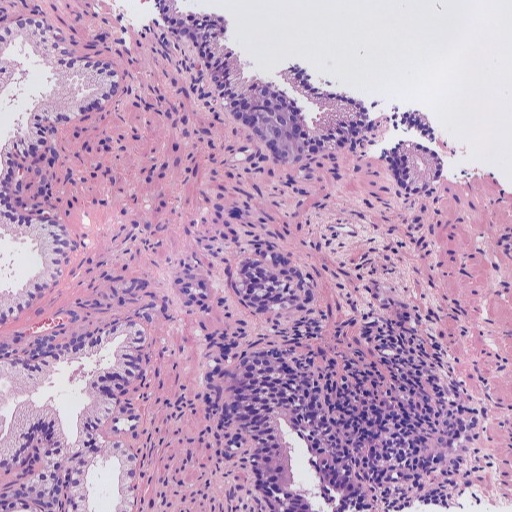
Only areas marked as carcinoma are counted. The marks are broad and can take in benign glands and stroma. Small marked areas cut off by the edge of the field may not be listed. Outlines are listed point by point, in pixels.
Prostate needle biopsy, H&E, 10×.
Benign prostatic tissue; no carcinoma.